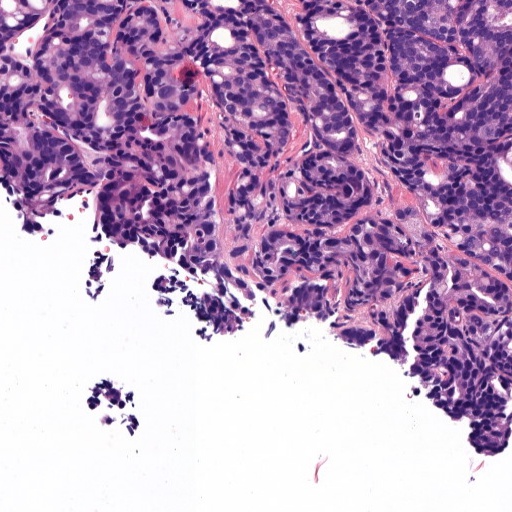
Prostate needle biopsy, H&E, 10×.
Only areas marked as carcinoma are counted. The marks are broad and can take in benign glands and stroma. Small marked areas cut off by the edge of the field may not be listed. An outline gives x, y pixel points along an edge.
Adenocarcinoma, Gleason pattern 4 in about 45% of the tissue.
There is a cribriform component.
Pattern 4:
(0, 0) (0, 112) (26, 117) (52, 109) (85, 149) (117, 153) (151, 109) (134, 62) (111, 56) (125, 0)
(169, 0) (208, 20) (189, 46) (215, 103) (247, 132) (229, 129) (218, 138) (238, 163) (225, 199) (243, 245) (248, 246) (257, 228) (266, 182) (293, 138) (294, 112) (319, 148) (294, 163) (284, 182) (282, 197) (290, 220) (320, 223) (339, 234) (373, 208) (376, 190) (351, 157) (358, 145) (354, 112) (289, 16) (272, 0)
(355, 0) (381, 22) (401, 126) (373, 159) (447, 216) (436, 238) (447, 250) (511, 263) (511, 0)